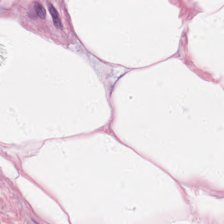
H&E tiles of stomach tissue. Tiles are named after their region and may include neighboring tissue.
Adipose tissue.
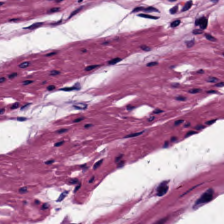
Smooth muscle.
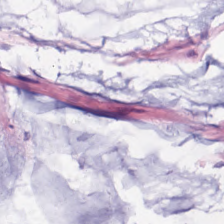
Mucin.
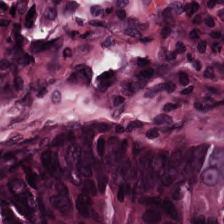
Tumor epithelium.